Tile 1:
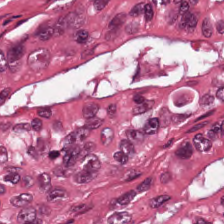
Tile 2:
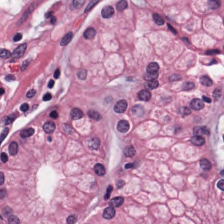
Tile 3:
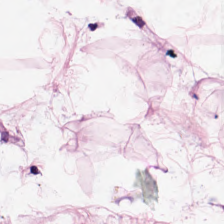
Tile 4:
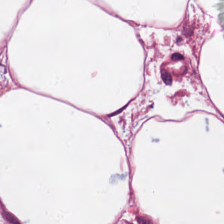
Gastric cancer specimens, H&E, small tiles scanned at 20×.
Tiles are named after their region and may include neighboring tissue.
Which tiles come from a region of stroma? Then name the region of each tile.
None of them.
Tile 1: tumor epithelium.
Tile 2: normal gastric mucosa.
Tile 3: adipose tissue.
Tile 4: adipose tissue.